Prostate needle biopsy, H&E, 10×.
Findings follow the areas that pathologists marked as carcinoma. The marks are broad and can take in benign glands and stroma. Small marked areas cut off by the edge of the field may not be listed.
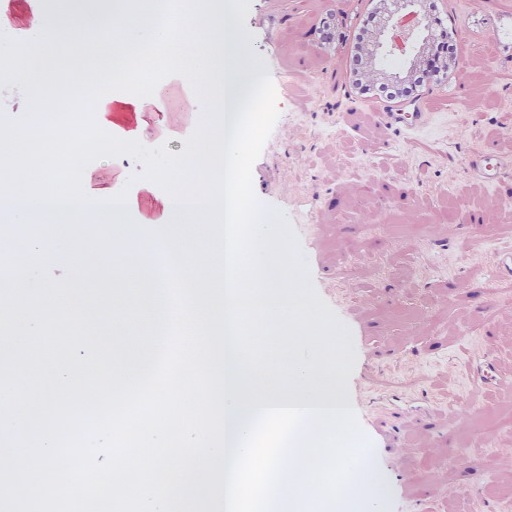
Adenocarcinoma, Gleason pattern 3 in about 15% of the tissue.